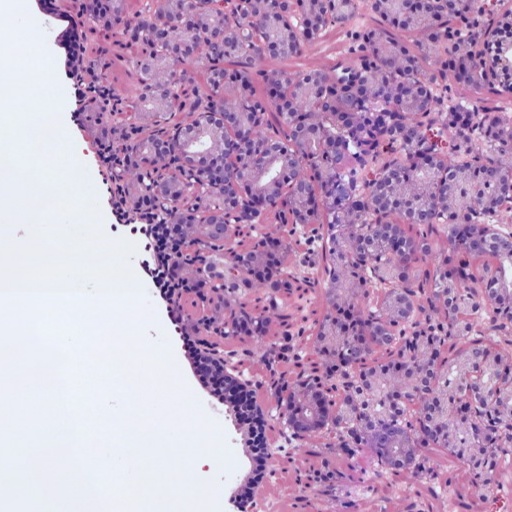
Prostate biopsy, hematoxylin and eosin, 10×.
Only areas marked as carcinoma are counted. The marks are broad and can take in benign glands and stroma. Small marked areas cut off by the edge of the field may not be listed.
Diagnosis: prostatic adenocarcinoma
Gleason pattern 4: about 85% of the tissue
No cribriform glands.